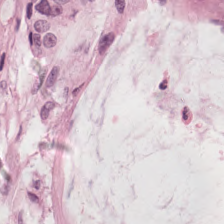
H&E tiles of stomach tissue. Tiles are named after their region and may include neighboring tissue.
Mucus.
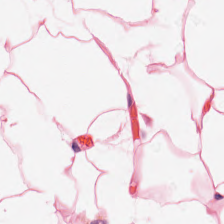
Adipose tissue.
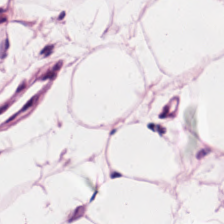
Adipose tissue.
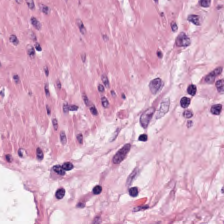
Muscle.
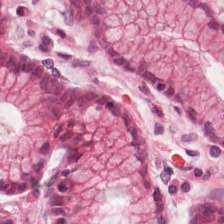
Normal mucosa.
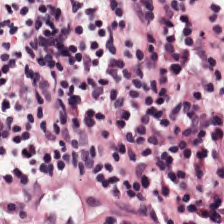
Lymphocyte aggregate.